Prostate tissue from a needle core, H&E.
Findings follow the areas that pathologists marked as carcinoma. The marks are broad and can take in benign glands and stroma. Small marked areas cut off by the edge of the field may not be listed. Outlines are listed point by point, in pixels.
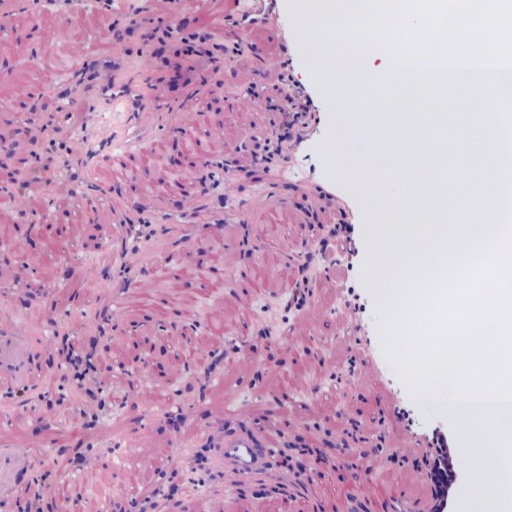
Benign prostatic tissue; no carcinoma.